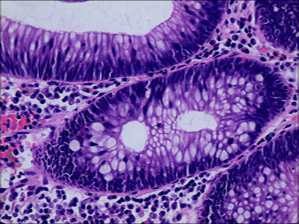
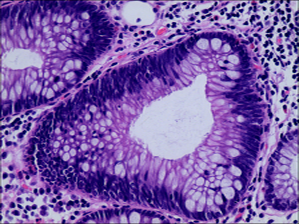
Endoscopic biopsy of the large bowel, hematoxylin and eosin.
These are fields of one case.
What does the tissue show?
Low-grade dysplasia (intraepithelial neoplasia).